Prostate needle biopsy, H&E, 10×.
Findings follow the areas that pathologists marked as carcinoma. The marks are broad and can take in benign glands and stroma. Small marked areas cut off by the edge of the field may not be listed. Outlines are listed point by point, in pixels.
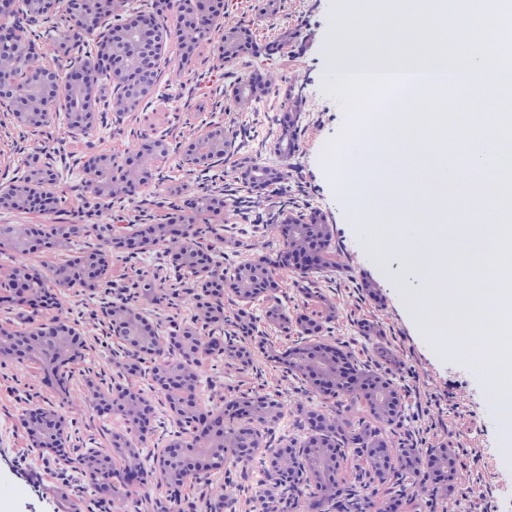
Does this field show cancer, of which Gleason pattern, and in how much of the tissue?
Yes: prostatic adenocarcinoma, Gleason pattern 4.
Pattern 4 in nearly all of the tissue.
No cribriform glands.
Pattern 4:
(0, 0) (2, 450) (81, 511) (511, 511) (303, 187) (307, 2)